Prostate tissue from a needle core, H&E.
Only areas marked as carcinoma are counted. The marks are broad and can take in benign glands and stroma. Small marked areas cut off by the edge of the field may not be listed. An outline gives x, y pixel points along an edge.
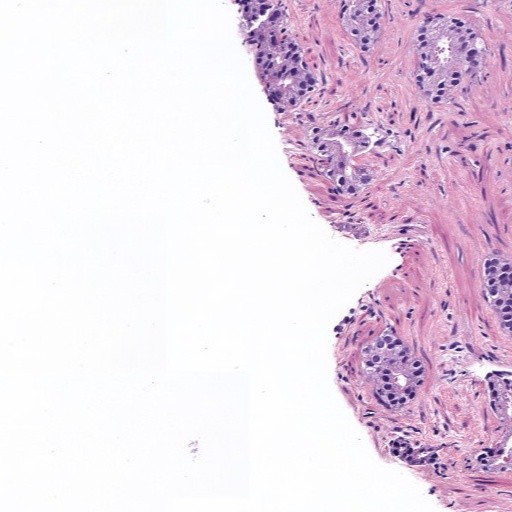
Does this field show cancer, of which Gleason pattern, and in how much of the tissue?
Yes: adenocarcinoma of the prostate, Gleason patterns 4 and 3.
Pattern 4 in about 20% and pattern 3 in about 5% of the tissue.
Cribriform pattern: absent.
Pattern 4:
(232, 5) (237, 30) (257, 38) (261, 93) (273, 121) (297, 116) (325, 75) (375, 54) (387, 40) (392, 21) (390, 0) (236, 0)
(482, 250) (470, 273) (479, 301) (460, 311) (460, 316) (476, 324) (494, 343) (491, 368) (477, 378) (459, 382) (447, 378) (446, 382) (484, 449) (490, 472) (490, 511) (511, 511) (511, 264)
Pattern 3:
(432, 10) (412, 23) (411, 41) (418, 56) (412, 83) (427, 104) (447, 109) (484, 82) (488, 53) (480, 32) (463, 14)